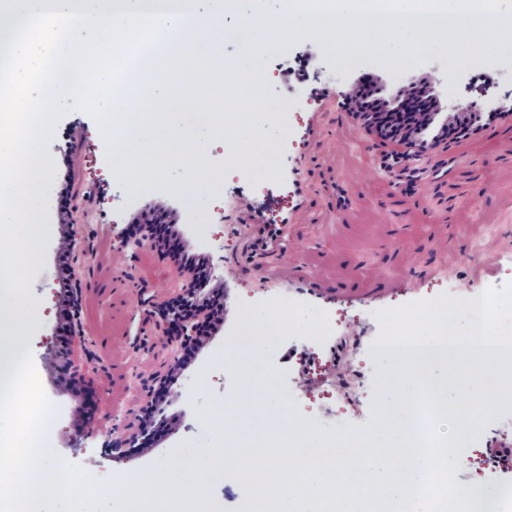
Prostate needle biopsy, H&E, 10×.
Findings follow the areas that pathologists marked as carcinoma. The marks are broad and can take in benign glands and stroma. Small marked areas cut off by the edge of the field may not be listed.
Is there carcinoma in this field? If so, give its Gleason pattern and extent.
No carcinoma. Benign prostate.